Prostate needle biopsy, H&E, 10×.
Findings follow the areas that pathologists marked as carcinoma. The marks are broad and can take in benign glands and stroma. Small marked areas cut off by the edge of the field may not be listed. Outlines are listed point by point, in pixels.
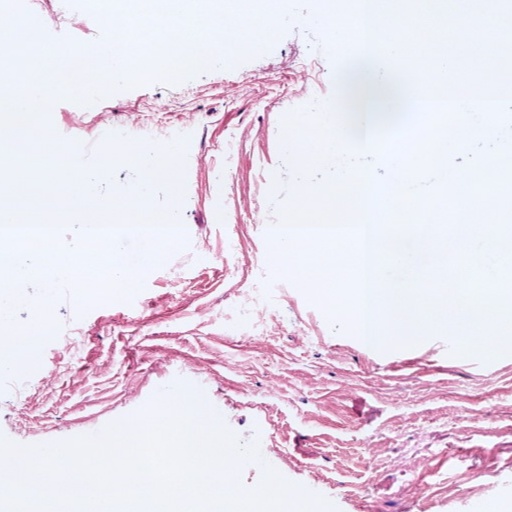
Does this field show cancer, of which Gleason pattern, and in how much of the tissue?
Benign prostatic tissue; no carcinoma.